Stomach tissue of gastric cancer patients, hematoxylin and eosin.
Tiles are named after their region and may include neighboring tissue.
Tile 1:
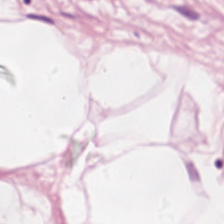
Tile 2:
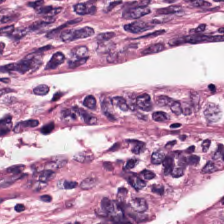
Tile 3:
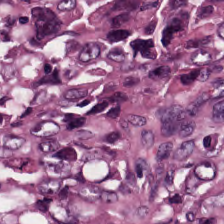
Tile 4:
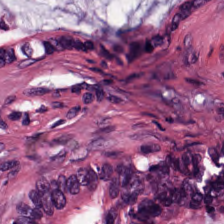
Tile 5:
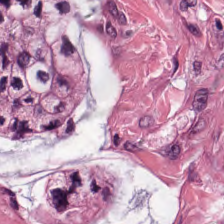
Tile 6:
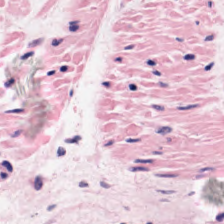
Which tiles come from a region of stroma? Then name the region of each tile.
None of them.
Tile 1: adipose tissue.
Tile 2: tumor epithelium.
Tile 3: tumor epithelium.
Tile 4: tumor epithelium.
Tile 5: tumor epithelium.
Tile 6: muscle.